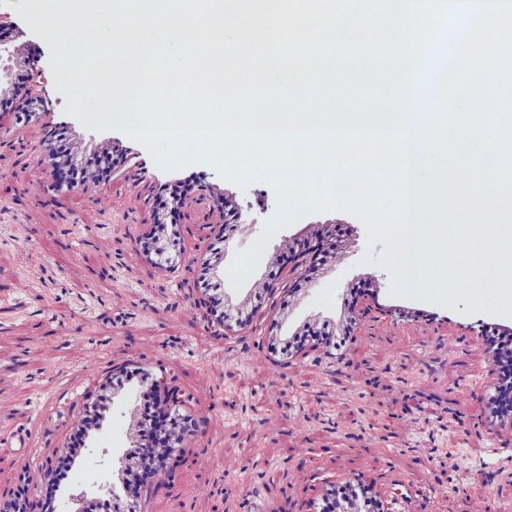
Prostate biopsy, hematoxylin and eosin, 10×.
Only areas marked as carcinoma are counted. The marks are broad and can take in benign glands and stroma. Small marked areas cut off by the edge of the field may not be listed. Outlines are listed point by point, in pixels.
Benign prostatic tissue; no carcinoma.